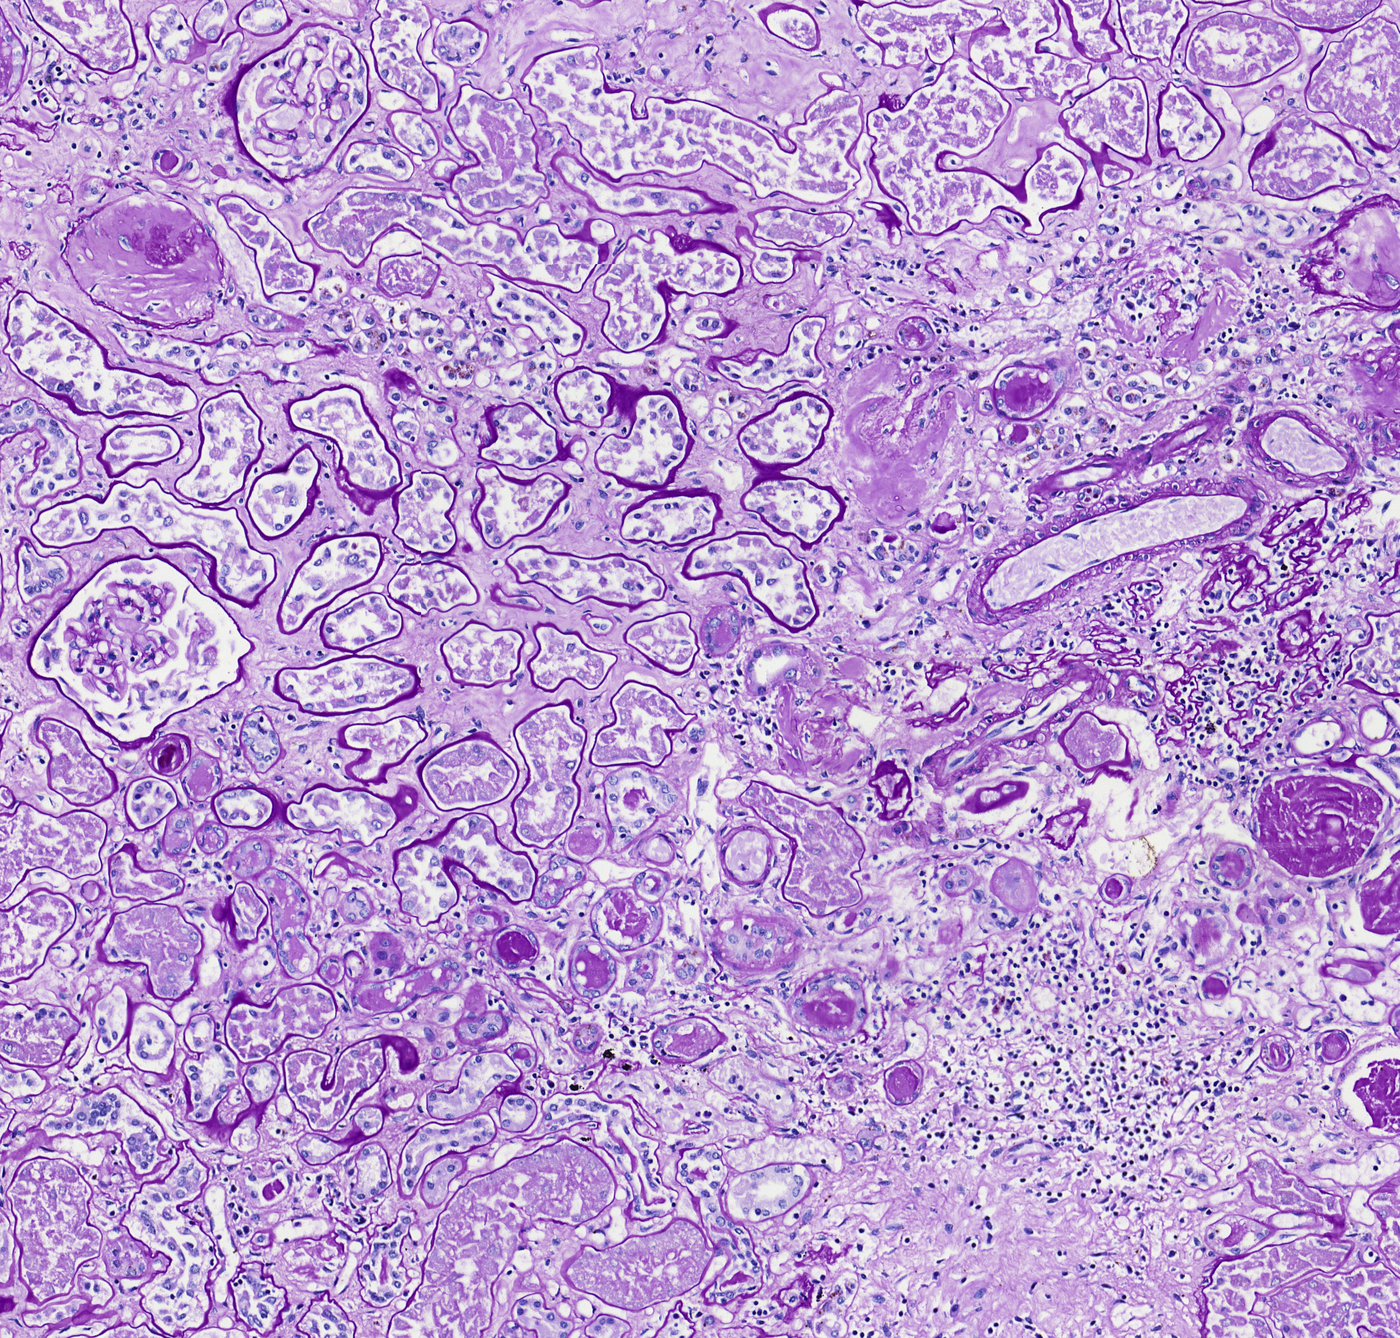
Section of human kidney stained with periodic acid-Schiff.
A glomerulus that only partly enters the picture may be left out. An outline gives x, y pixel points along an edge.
Normal glomerulus: (160, 555) (130, 553) (101, 567) (30, 631) (18, 660) (71, 701) (117, 748) (151, 742) (175, 720) (226, 688) (246, 655) (235, 621)
Sclerosed glomerulus: (69, 221) (60, 263) (93, 294) (128, 313) (178, 322) (217, 298) (214, 254) (152, 190) (107, 195)
Normal glomerulus: (363, 41) (341, 28) (311, 22) (234, 68) (221, 109) (221, 126) (233, 155) (255, 175) (275, 178) (313, 174) (331, 161) (361, 129) (370, 104) (371, 69)
Sclerosed glomerulus: (1271, 772) (1248, 798) (1247, 832) (1261, 857) (1318, 882) (1351, 871) (1373, 848) (1386, 822) (1385, 789) (1350, 770) (1300, 766)
4 glomeruli: 2 normal and 2 sclerosed.